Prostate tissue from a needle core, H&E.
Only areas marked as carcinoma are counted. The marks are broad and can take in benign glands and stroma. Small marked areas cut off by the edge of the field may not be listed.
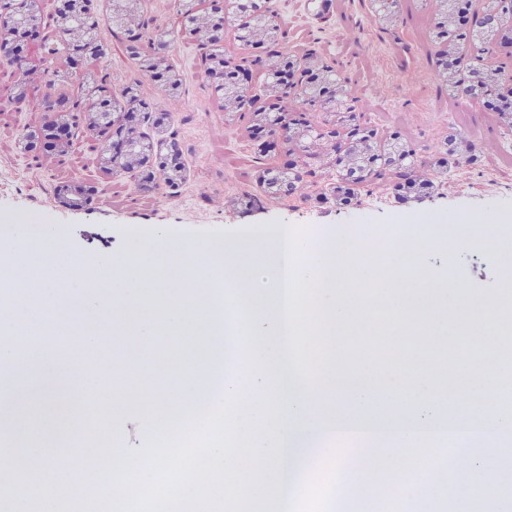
Diagnosis: adenocarcinoma of the prostate
Gleason pattern 4: nearly all of the tissue